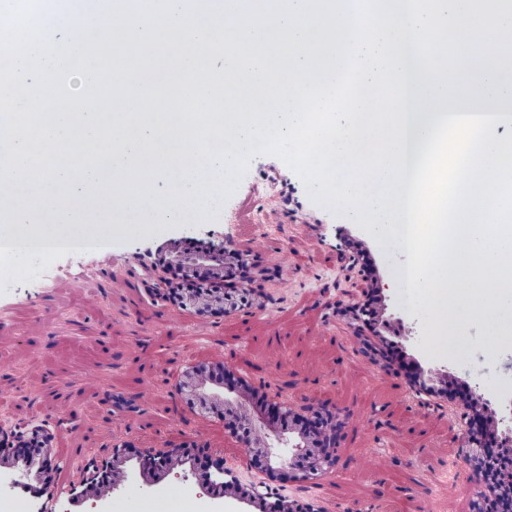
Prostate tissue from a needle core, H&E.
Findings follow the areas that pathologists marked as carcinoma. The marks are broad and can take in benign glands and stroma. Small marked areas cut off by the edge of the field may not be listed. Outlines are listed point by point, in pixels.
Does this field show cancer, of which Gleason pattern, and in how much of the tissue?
Benign prostatic tissue; no carcinoma.